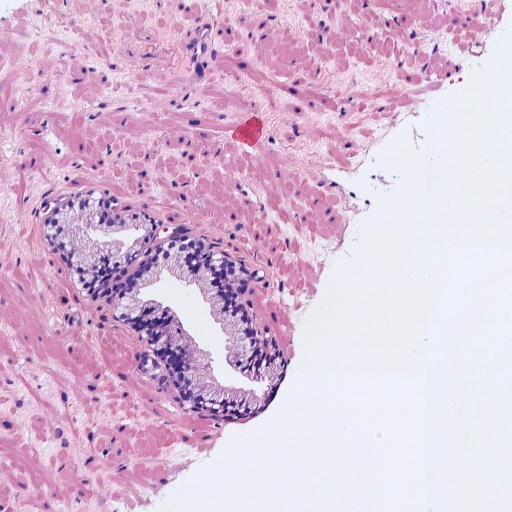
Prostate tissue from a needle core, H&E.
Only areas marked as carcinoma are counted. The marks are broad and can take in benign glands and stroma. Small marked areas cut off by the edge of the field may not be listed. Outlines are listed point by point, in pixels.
Benign prostatic tissue; no carcinoma.